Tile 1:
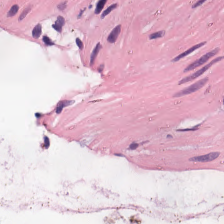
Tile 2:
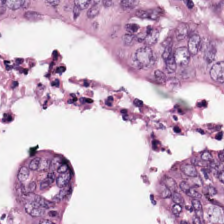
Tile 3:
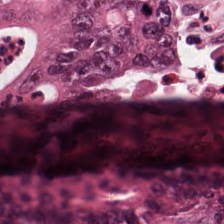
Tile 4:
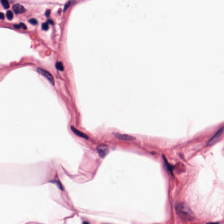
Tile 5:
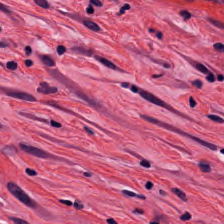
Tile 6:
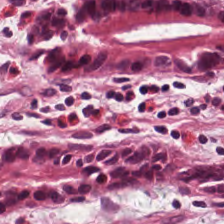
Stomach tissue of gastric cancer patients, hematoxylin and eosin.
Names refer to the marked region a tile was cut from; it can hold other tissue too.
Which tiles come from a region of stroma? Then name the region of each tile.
None of them.
Tile 1: smooth muscle.
Tile 2: tumor epithelium.
Tile 3: tumor epithelium.
Tile 4: adipose tissue.
Tile 5: smooth muscle.
Tile 6: normal gastric mucosa.